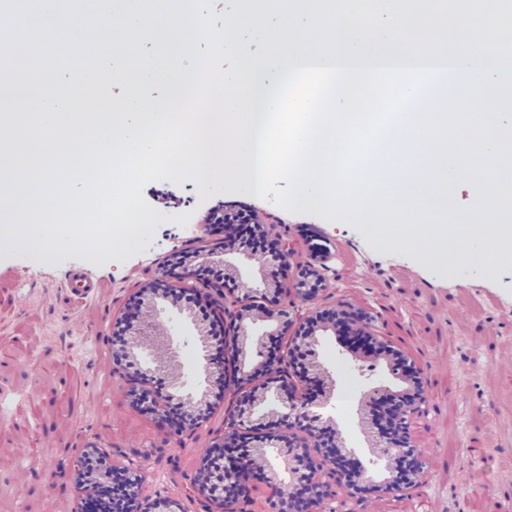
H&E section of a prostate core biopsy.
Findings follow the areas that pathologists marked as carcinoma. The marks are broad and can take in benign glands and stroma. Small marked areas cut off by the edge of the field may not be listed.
Benign prostatic tissue; no carcinoma.